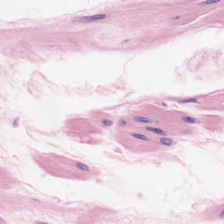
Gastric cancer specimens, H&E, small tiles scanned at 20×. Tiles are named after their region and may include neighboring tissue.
Tissue type: muscle.
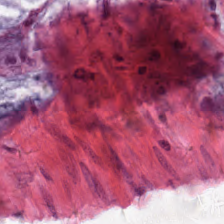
Tissue type: muscle.
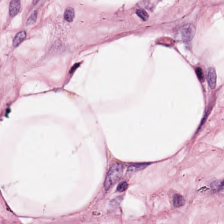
Tissue type: adipose tissue.
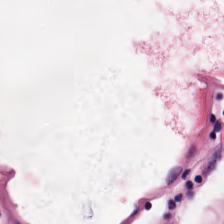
Tissue type: mucus.